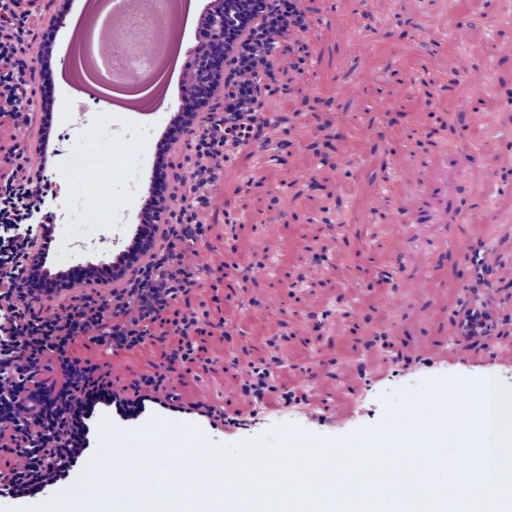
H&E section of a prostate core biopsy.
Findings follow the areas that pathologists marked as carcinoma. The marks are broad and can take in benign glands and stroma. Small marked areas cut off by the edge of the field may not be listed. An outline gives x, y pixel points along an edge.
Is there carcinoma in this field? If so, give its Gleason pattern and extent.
Benign prostatic tissue; no carcinoma.